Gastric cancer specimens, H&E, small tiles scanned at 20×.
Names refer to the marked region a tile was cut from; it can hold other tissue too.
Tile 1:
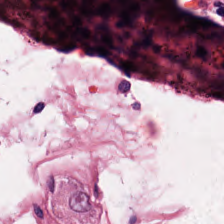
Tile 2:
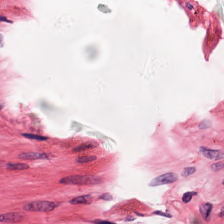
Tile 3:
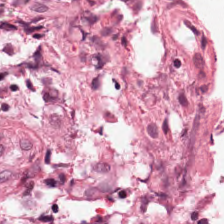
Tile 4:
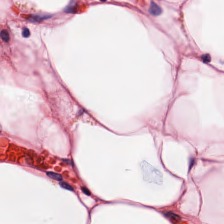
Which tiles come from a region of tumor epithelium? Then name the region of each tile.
None of them.
Tile 1: mucin.
Tile 2: smooth muscle.
Tile 3: stroma.
Tile 4: adipose tissue.